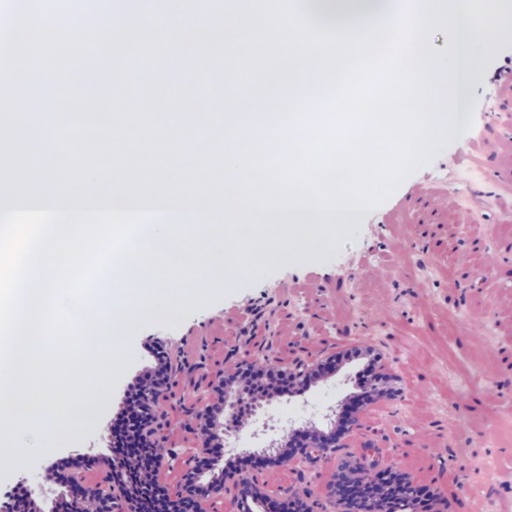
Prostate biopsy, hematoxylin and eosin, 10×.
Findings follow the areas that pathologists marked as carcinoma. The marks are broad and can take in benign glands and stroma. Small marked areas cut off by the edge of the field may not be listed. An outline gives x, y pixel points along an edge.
No carcinoma. Benign prostate.